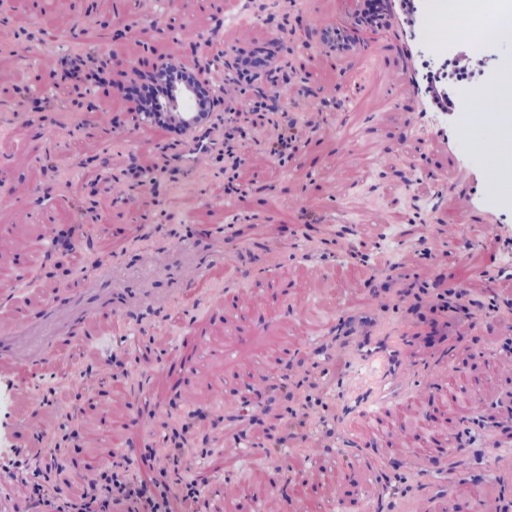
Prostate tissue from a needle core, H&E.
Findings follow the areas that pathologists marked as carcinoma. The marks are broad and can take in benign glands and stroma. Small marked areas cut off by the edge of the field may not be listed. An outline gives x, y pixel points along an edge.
Benign prostatic tissue; no carcinoma.